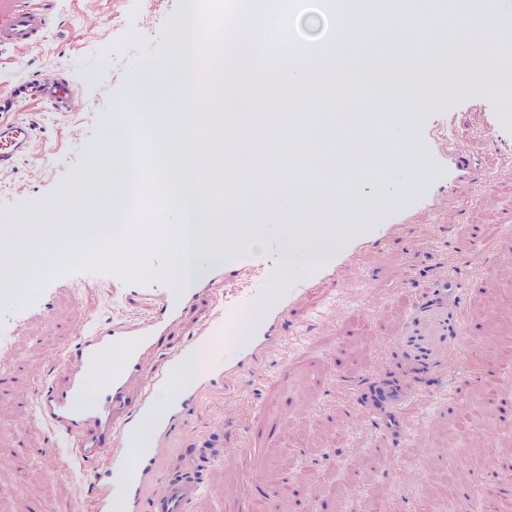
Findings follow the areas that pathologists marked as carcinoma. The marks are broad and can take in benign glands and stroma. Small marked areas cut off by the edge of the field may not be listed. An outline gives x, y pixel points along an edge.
Prostate tissue from a needle core, H&E.
No carcinoma. Benign prostate.